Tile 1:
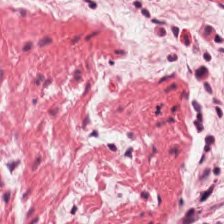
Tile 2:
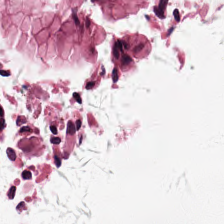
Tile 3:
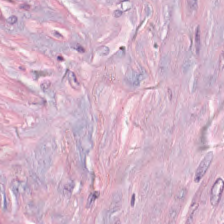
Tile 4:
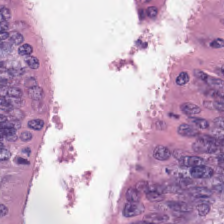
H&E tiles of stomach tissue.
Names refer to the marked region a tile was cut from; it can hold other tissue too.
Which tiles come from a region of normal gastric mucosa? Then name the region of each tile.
None of them.
Tile 1: smooth muscle.
Tile 2: debris.
Tile 3: stroma.
Tile 4: tumor epithelium.